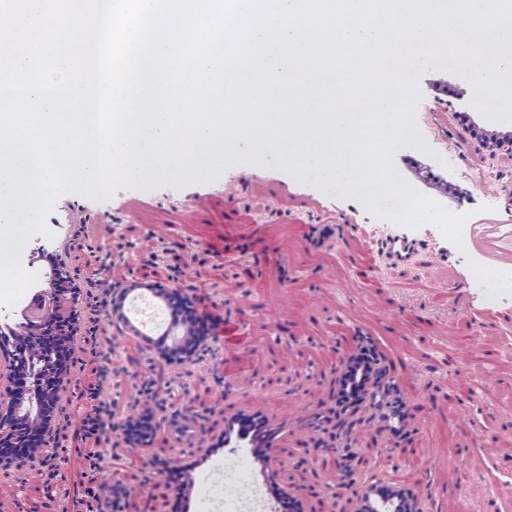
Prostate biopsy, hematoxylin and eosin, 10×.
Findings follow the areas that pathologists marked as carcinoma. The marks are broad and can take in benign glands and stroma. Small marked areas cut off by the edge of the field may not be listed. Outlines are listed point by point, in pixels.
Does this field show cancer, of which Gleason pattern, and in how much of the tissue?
Benign prostatic tissue; no carcinoma.